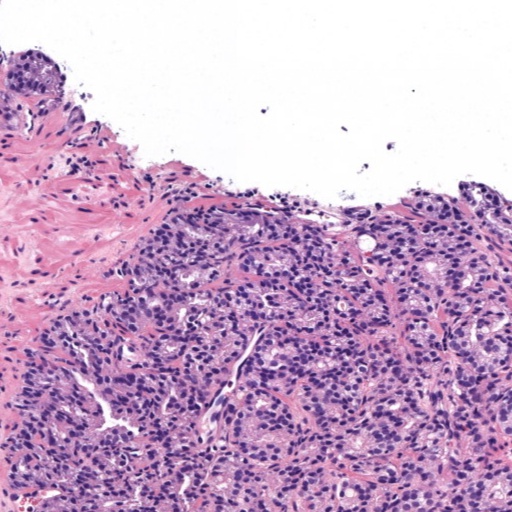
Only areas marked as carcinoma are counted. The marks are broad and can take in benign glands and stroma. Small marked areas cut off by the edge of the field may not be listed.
Prostate needle biopsy, H&E, 10×.
Diagnosis: prostatic adenocarcinoma
Gleason pattern 4: about 80% of the tissue